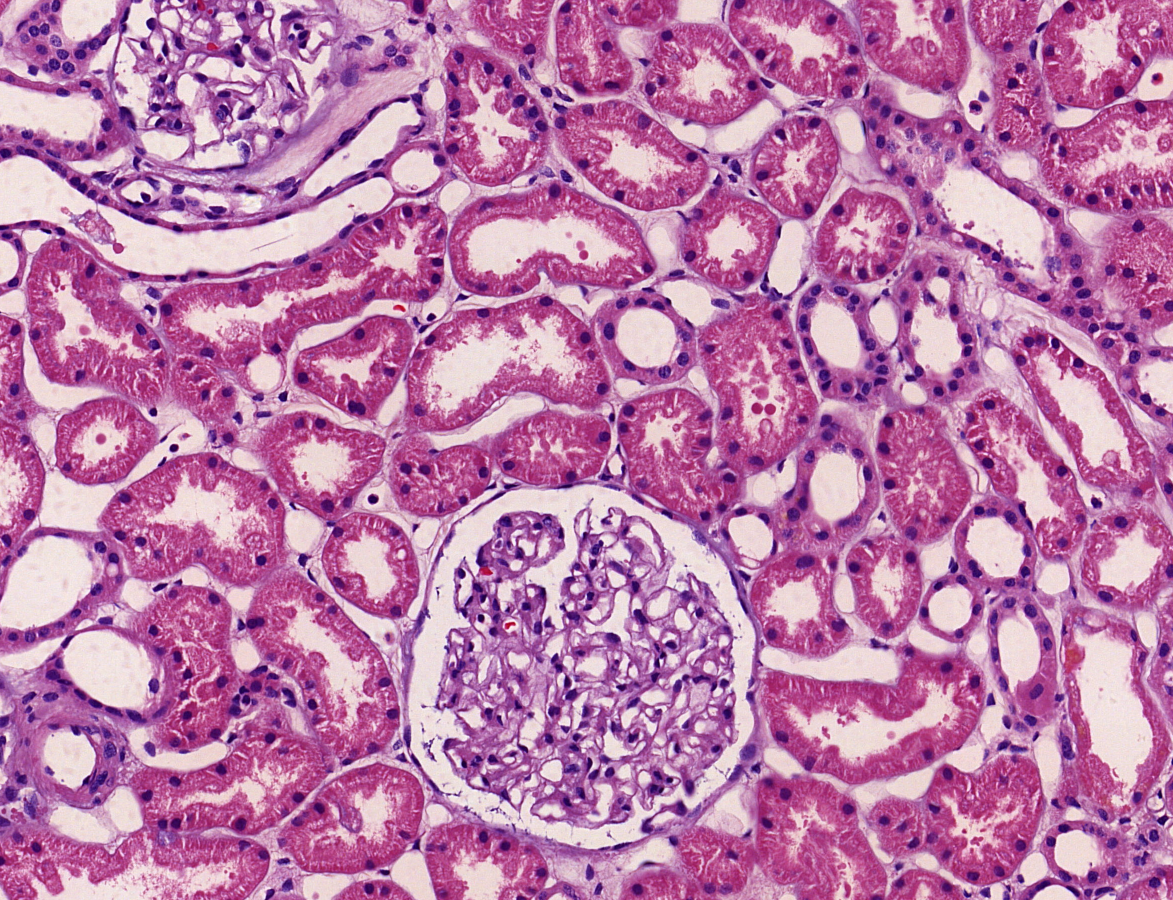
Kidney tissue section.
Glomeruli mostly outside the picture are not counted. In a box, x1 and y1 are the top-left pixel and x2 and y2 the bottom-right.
2 glomeruli, none sclerotic.
Non-sclerosed:
- x1=104 y1=0 x2=354 y2=182 (cut by the edge)
- x1=384 y1=476 x2=762 y2=849